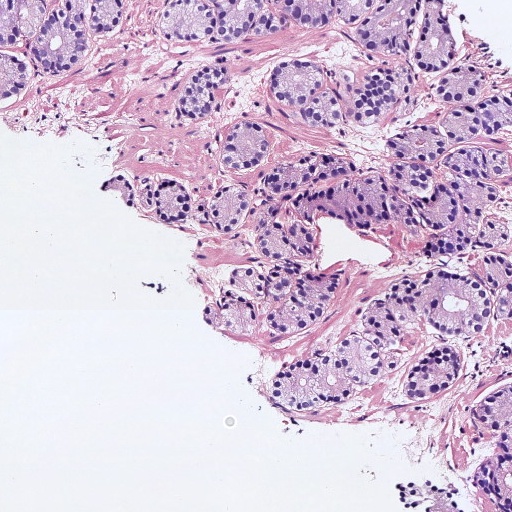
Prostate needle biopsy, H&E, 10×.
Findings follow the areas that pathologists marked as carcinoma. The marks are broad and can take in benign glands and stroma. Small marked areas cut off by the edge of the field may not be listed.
Diagnosis: prostatic adenocarcinoma
Gleason pattern 3: about 30% of the tissue